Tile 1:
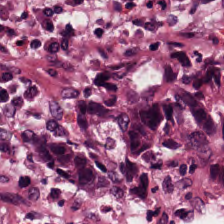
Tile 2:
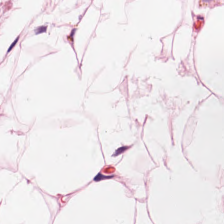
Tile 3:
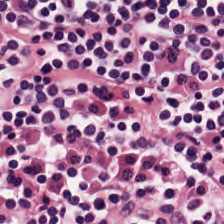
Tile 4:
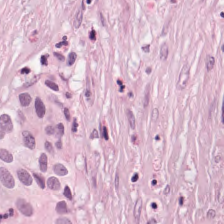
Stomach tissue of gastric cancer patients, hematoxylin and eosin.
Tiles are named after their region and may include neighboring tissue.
Tile 1: tumor epithelium.
Tile 2: adipose tissue.
Tile 3: lymphocyte aggregate.
Tile 4: stroma.